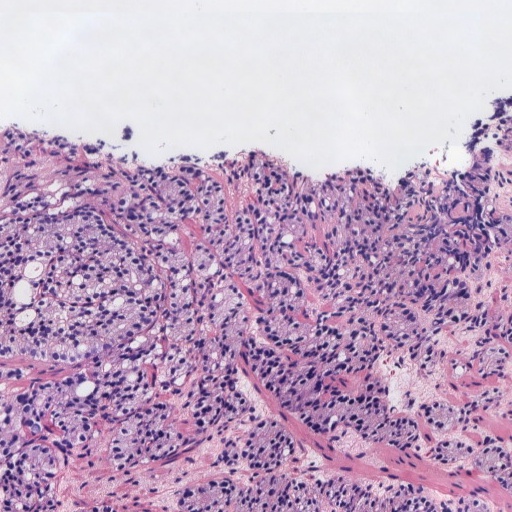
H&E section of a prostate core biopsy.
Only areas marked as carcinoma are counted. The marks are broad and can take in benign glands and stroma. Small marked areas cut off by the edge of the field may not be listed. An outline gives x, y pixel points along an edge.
Prostatic adenocarcinoma, Gleason pattern 4 in nearly all of the tissue.
Pattern 4:
(0, 145) (0, 511) (511, 511) (503, 222) (414, 187)